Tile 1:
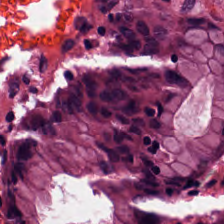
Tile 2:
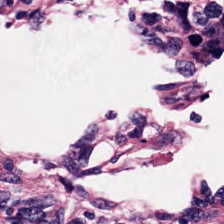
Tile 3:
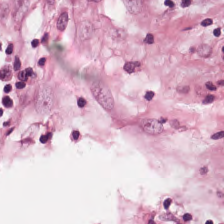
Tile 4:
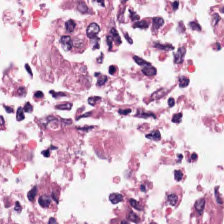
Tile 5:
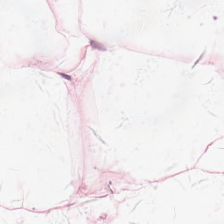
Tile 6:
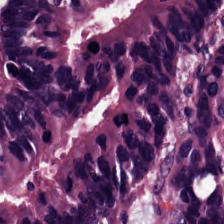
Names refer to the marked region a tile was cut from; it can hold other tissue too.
Tiles from H&E slides of gastric cancer.
Tile 1: normal mucosa.
Tile 2: tumor epithelium.
Tile 3: stroma.
Tile 4: debris.
Tile 5: adipose tissue.
Tile 6: tumor epithelium.